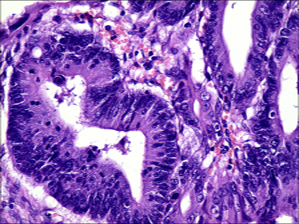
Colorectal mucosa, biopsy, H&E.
Impression: adenocarcinoma.